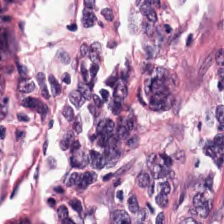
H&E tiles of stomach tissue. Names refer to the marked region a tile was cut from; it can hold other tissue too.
Tissue type: tumor epithelium.
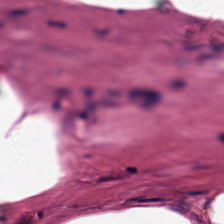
Tissue type: smooth muscle.
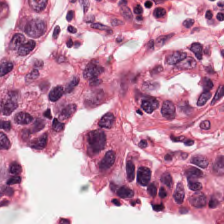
Tissue type: tumor epithelium.
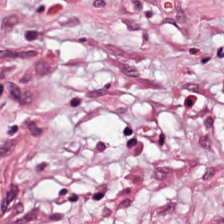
Tissue type: stroma.